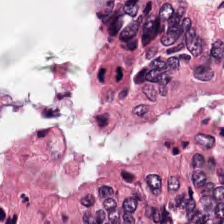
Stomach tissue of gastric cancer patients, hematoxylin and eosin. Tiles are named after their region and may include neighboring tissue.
Region of tumor epithelium.
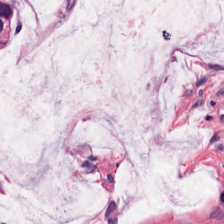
Region of mucin.
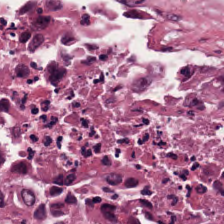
Region of debris.
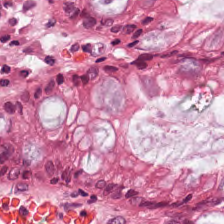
Region of normal gastric mucosa.
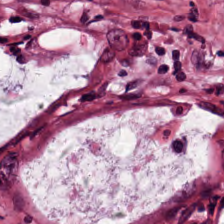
Region of mucin.
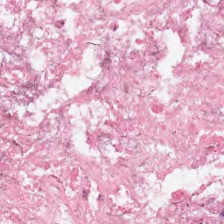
Region of debris.
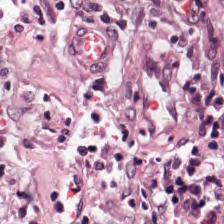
Region of stroma.
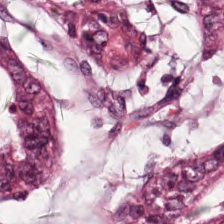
Region of tumor epithelium.